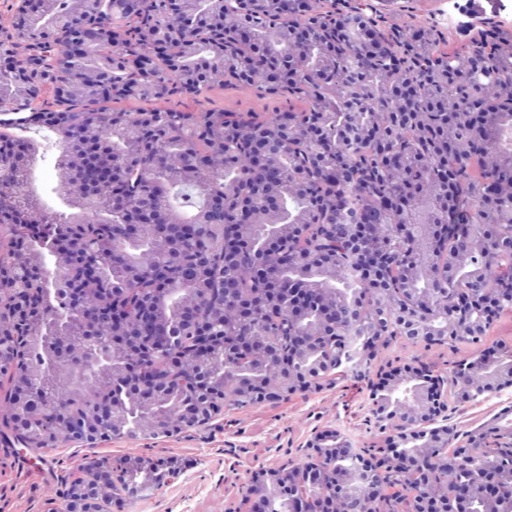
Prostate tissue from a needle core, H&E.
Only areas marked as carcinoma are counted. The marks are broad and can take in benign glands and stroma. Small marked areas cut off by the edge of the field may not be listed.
Diagnosis: adenocarcinoma of the prostate
Gleason pattern 4: nearly all of the tissue